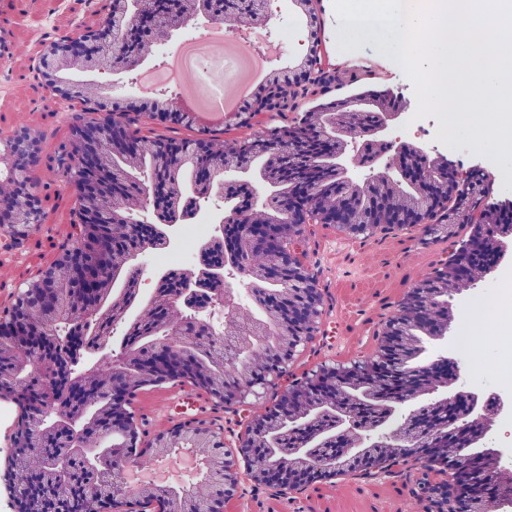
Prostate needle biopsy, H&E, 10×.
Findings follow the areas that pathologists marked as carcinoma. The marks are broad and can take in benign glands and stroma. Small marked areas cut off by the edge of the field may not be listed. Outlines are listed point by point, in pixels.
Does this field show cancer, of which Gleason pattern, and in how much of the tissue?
No carcinoma. Benign prostate.